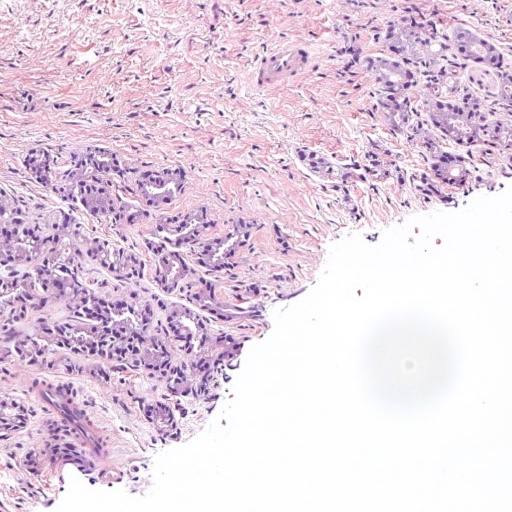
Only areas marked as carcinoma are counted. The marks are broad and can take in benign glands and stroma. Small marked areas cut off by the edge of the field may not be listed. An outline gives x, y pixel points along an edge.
Prostate needle biopsy, H&E, 10×.
Diagnosis: prostatic adenocarcinoma
Gleason pattern 4: about 45% of the tissue
Gleason pattern 3: about 10% of the tissue
Pattern 4:
259,211 118,138 43,139 1,169 0,511 55,511 68,473 129,490 218,409 268,306 291,301
Pattern 3:
400,25 388,32 386,42 354,52 352,68 360,81 374,90 375,118 397,145 415,151 432,183 456,186 457,191 476,176 468,160 469,152 477,146 511,158 511,123 488,119 466,104 441,99 446,74 460,61 482,62 500,76 500,99 511,107 511,71 505,68 504,53 474,25 456,21 442,35 431,36 411,25